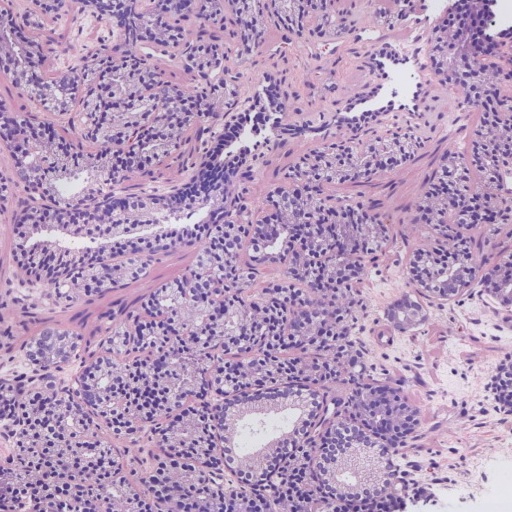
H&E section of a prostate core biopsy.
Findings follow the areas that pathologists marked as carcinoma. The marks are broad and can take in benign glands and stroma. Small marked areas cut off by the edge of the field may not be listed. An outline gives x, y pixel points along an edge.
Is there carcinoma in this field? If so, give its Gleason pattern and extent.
Yes: adenocarcinoma of the prostate, Gleason pattern 4.
Pattern 4 in nearly all of the tissue.
No cribriform glands.
Pattern 4:
(0, 0) (0, 511) (422, 509) (453, 337) (490, 345) (482, 413) (511, 429) (494, 1) (429, 40) (391, 0)